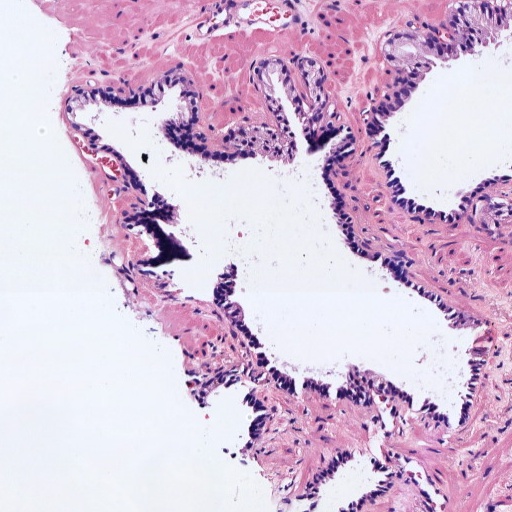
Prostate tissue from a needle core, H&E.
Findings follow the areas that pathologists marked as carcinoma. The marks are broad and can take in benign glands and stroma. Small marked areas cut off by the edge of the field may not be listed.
No carcinoma. Benign prostate.